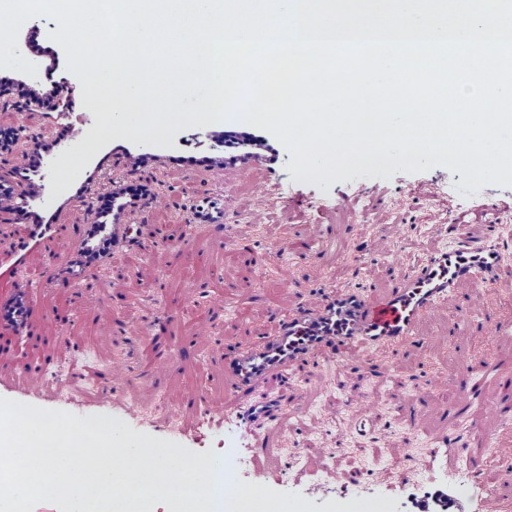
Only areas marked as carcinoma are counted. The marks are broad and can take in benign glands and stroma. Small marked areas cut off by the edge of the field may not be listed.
Prostate tissue from a needle core, H&E.
No carcinoma. Benign prostate.